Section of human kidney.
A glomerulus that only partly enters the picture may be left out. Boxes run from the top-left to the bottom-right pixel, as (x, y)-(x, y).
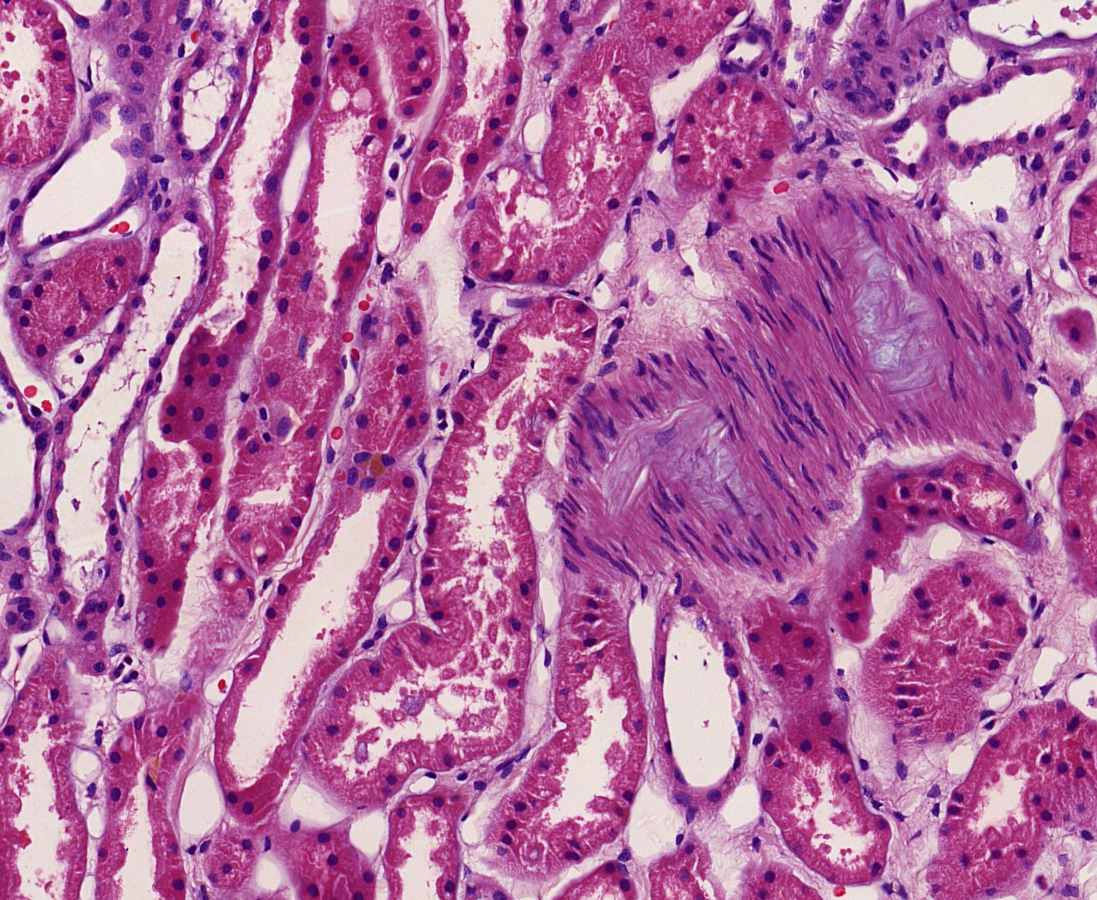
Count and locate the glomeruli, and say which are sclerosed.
None lies fully inside this field.